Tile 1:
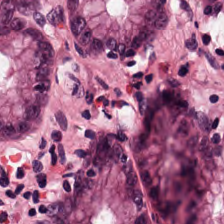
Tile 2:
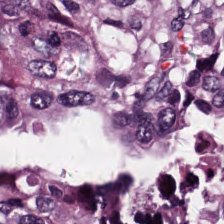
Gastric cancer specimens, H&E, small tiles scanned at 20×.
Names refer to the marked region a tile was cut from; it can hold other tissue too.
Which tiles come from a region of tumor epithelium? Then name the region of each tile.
Tile 2.
Tile 1: normal gastric mucosa.
Tile 2: tumor epithelium.